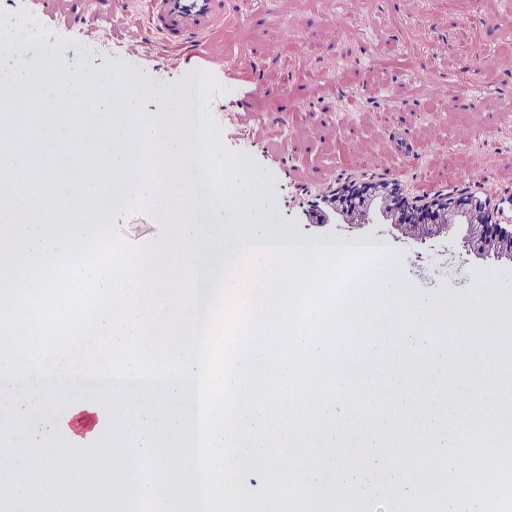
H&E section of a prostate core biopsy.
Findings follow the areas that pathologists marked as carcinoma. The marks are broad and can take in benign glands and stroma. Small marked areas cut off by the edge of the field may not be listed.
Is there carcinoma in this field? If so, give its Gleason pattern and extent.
Benign prostatic tissue; no carcinoma.